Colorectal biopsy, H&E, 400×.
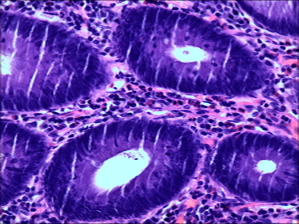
Impression: low-grade intraepithelial neoplasia.